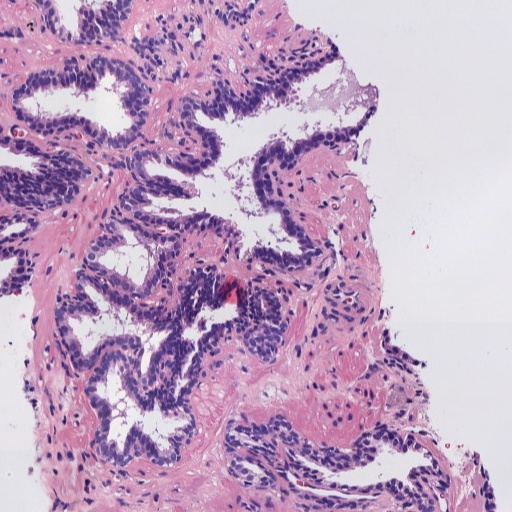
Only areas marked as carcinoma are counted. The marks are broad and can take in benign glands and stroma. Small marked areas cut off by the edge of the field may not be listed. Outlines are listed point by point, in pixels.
Prostate needle biopsy, H&E, 10×.
Benign prostatic tissue; no carcinoma.